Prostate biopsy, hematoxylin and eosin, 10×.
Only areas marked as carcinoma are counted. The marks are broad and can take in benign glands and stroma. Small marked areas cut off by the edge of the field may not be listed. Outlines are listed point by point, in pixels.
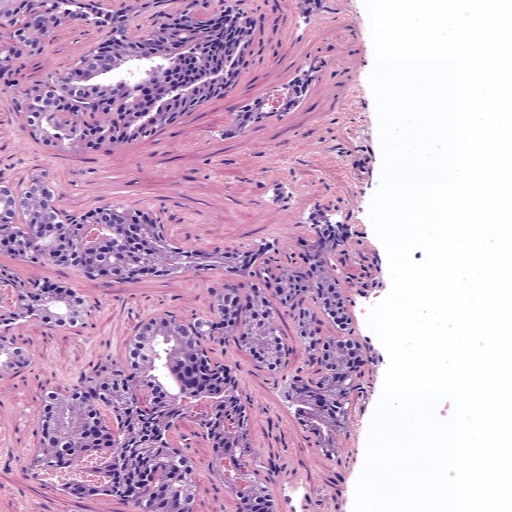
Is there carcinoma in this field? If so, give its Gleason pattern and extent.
Yes: adenocarcinoma, Gleason pattern 4.
Pattern 4 in about 55% of the tissue.
Cribriform pattern: absent.
Pattern 4:
0,184 0,389 39,401 25,470 61,493 51,511 282,511 285,459 338,469 358,450 375,360 323,204 255,242 160,196 99,215 63,209 45,170